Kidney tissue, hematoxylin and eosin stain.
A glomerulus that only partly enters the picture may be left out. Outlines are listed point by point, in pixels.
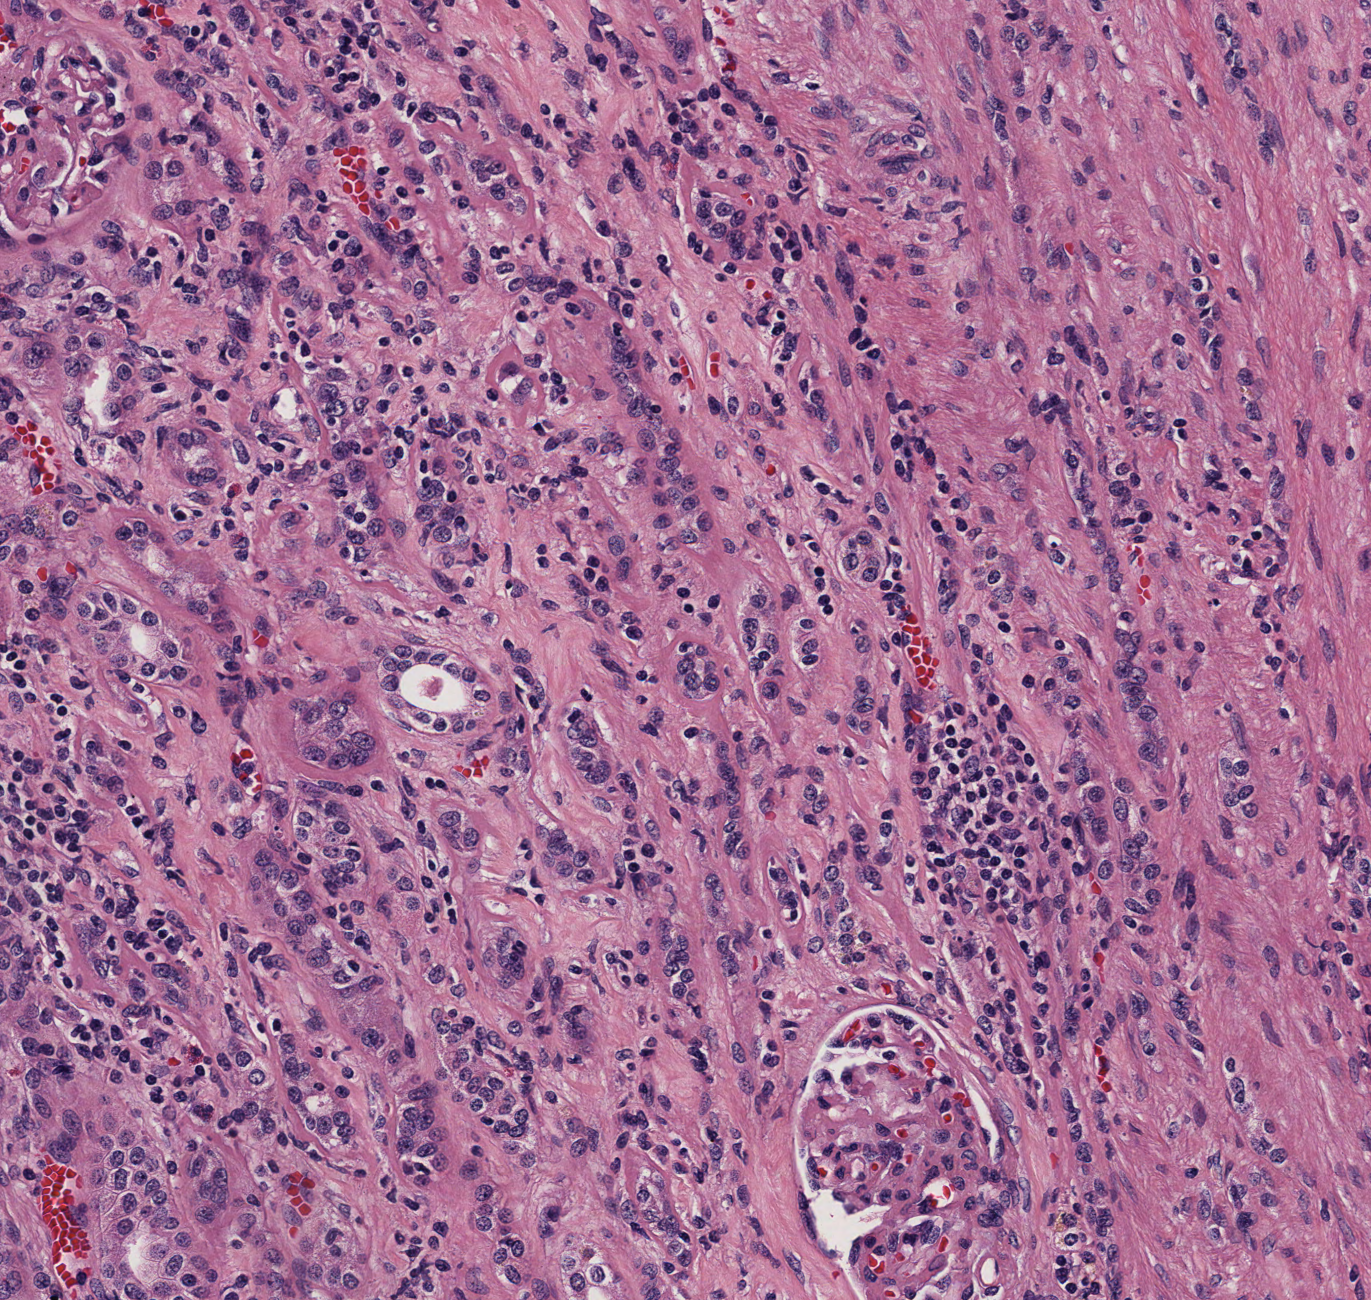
2 glomeruli, none sclerotic.
Non-sclerosed:
- 121,42 56,24 0,30 1,255 92,233 125,177 141,105 (cut by the edge)
- 840,1008 806,1056 786,1114 782,1176 794,1234 842,1299 1017,1299 1041,1185 1034,1130 1006,1081 907,1005 (cut by the edge)